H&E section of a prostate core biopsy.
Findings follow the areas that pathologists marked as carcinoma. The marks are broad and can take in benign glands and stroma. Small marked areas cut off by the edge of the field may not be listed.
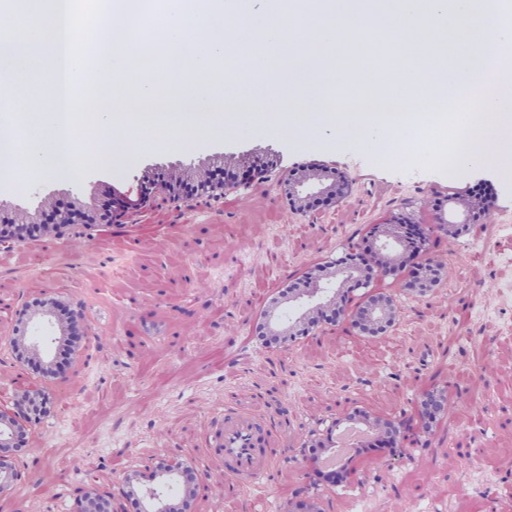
Prostatic adenocarcinoma, Gleason pattern 3 in about 35% of the tissue.